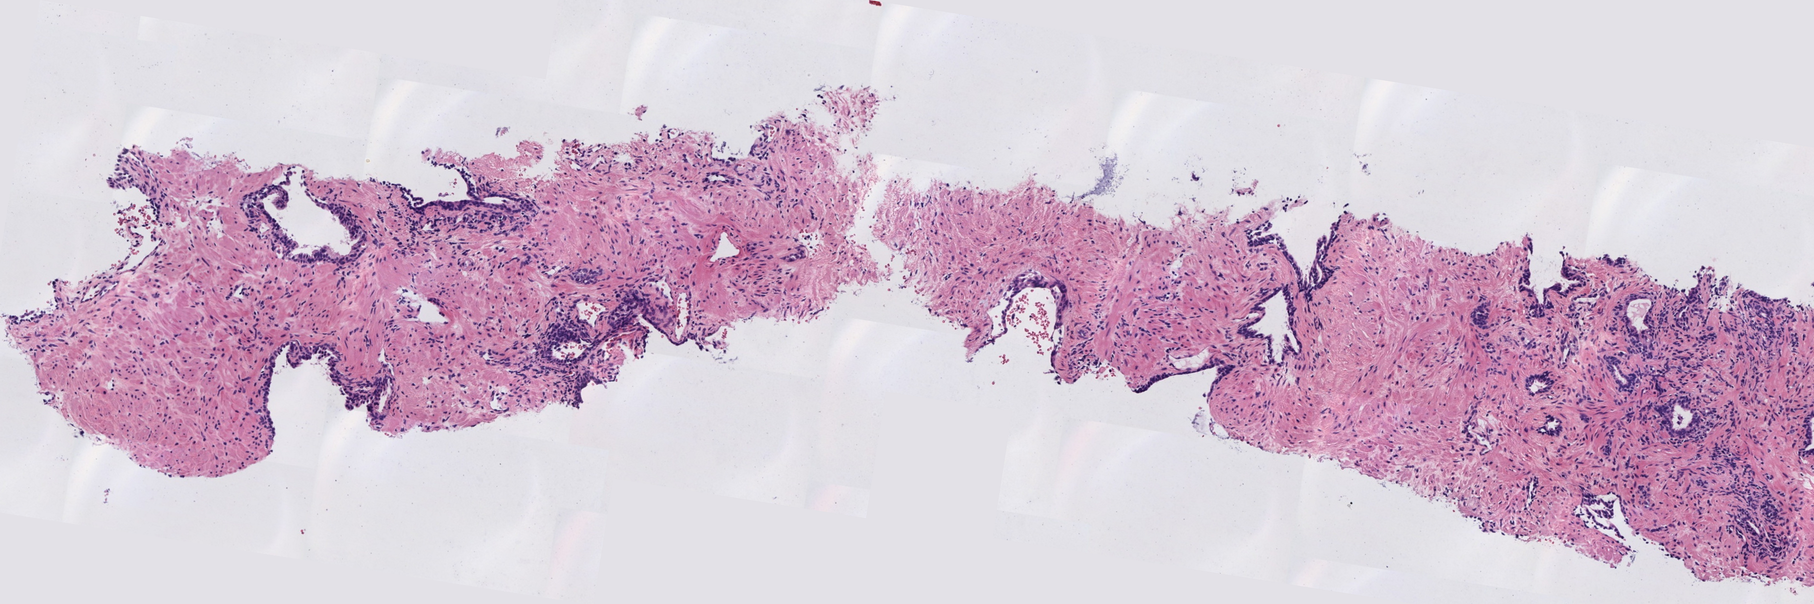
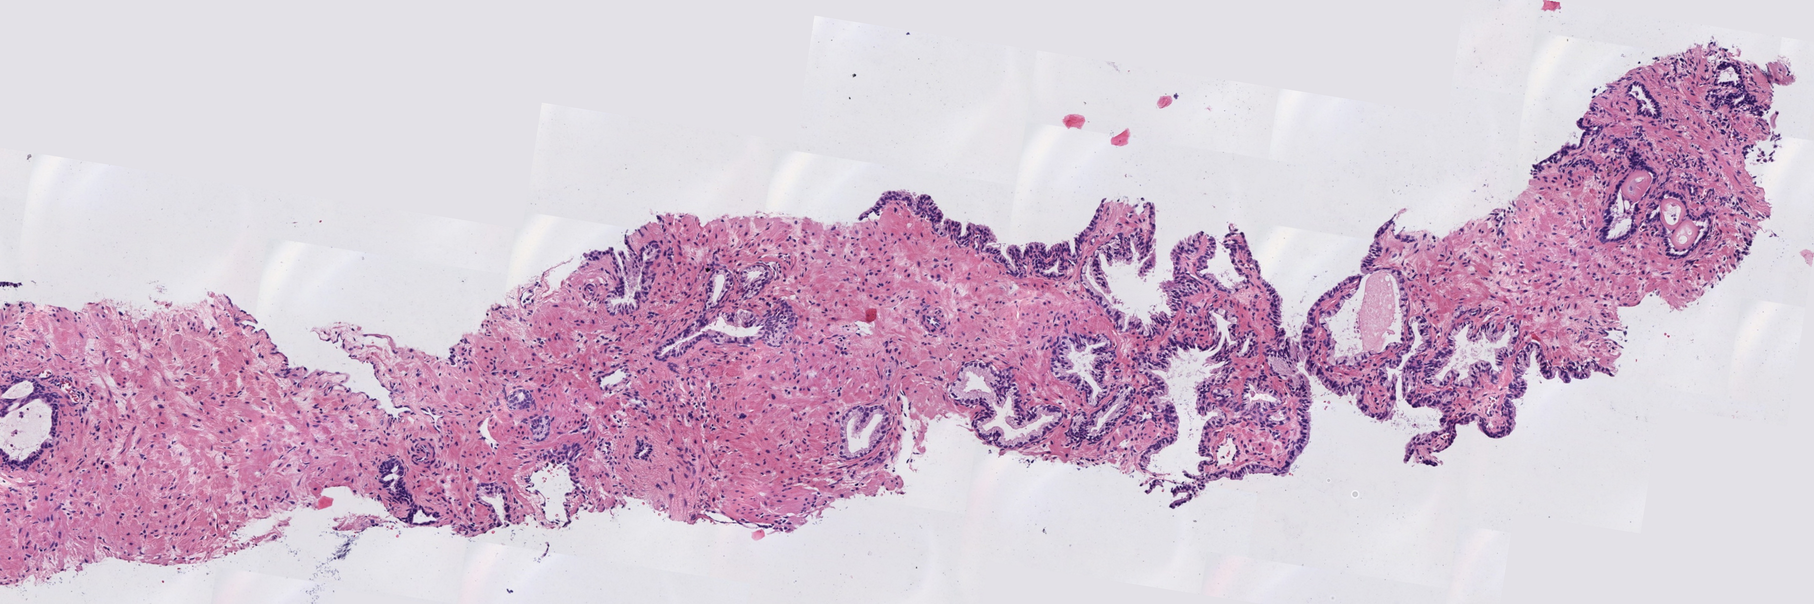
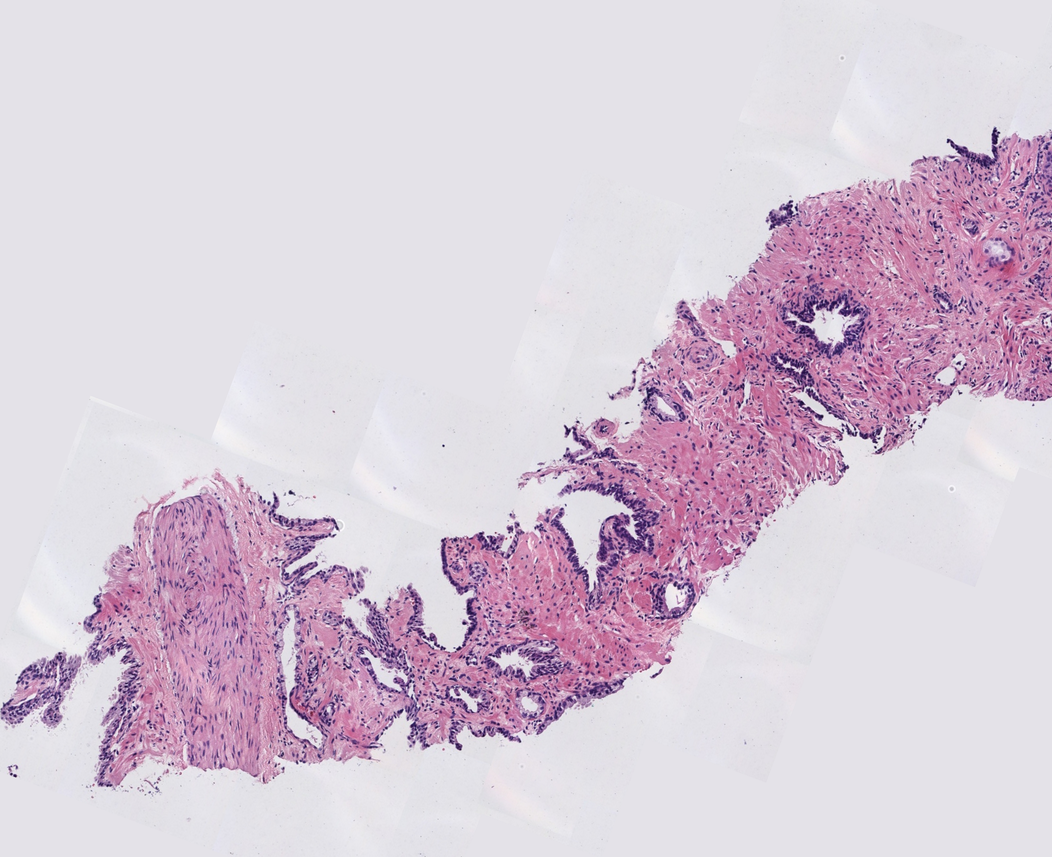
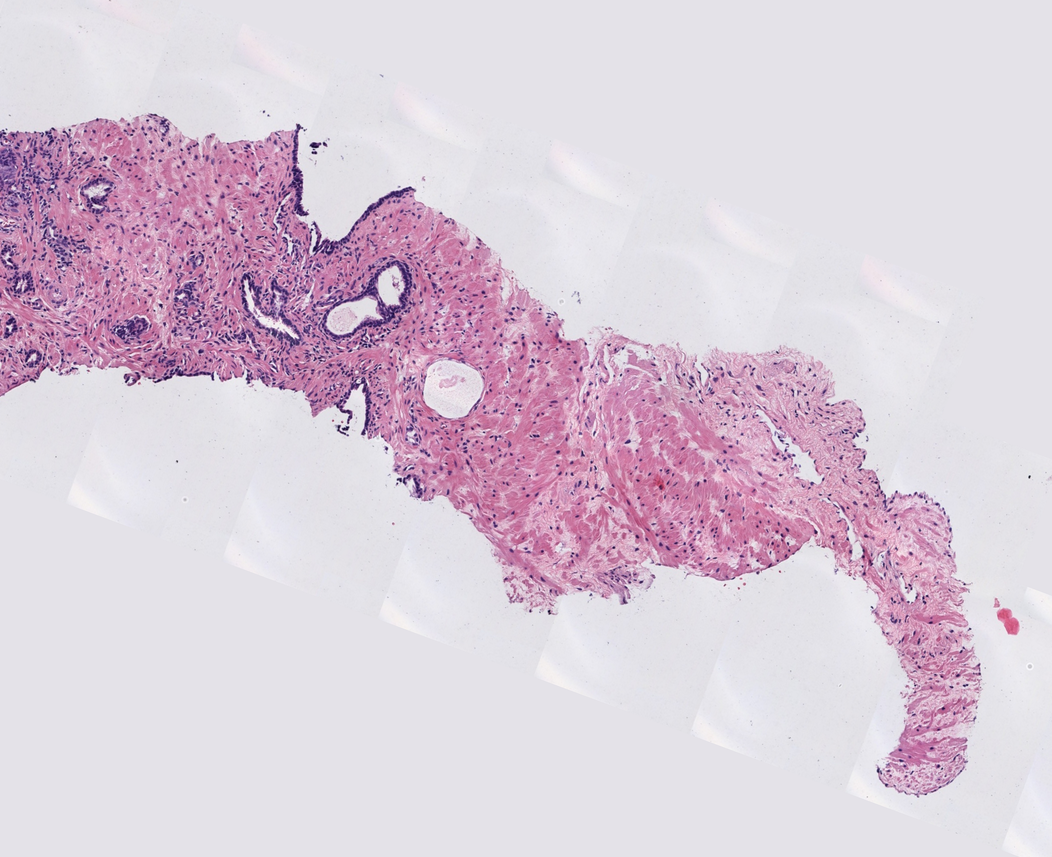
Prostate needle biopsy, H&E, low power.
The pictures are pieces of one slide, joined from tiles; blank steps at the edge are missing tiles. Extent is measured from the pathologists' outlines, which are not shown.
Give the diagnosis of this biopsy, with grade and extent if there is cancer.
Benign prostatic tissue; no carcinoma.